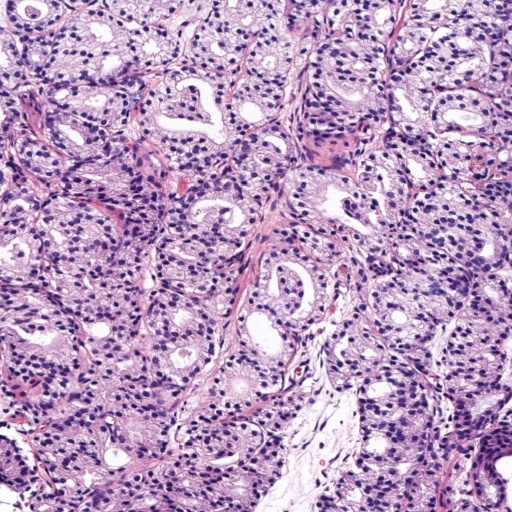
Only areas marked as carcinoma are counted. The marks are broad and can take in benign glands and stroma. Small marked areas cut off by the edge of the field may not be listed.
Prostate tissue from a needle core, H&E.
Prostatic adenocarcinoma, Gleason pattern 4 in nearly all of the tissue.
Cribriform pattern: absent.